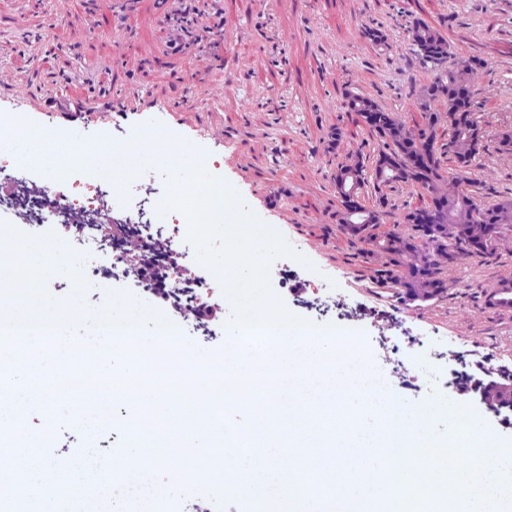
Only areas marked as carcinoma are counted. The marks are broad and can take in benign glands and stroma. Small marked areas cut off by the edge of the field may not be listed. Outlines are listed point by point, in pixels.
Prostate tissue from a needle core, H&E.
Adenocarcinoma, Gleason pattern 4 in about 30% of the tissue.
No cribriform glands.
Pattern 4:
413,8 397,21 394,39 419,104 397,108 363,82 339,84 347,139 328,198 349,240 404,306 511,317 511,91 476,71 439,12